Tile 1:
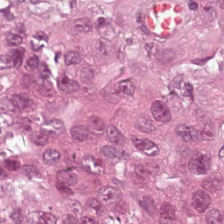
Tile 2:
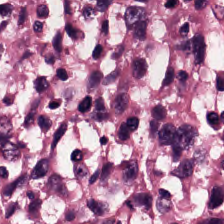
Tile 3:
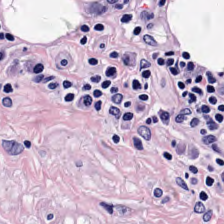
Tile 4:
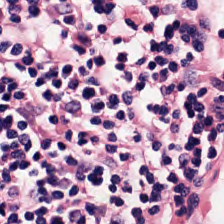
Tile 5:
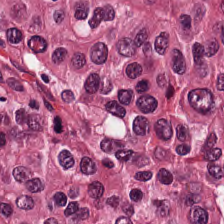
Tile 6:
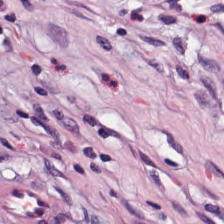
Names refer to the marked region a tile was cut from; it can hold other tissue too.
Tiles from H&E slides of gastric cancer.
Tile 1: tumor epithelium.
Tile 2: tumor epithelium.
Tile 3: lymphocyte aggregate.
Tile 4: lymphocyte aggregate.
Tile 5: tumor epithelium.
Tile 6: stroma.